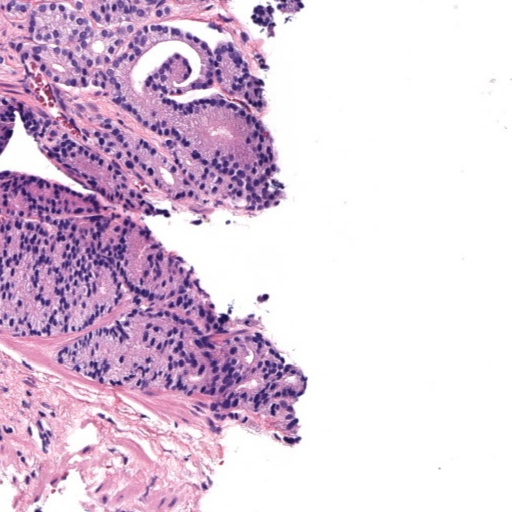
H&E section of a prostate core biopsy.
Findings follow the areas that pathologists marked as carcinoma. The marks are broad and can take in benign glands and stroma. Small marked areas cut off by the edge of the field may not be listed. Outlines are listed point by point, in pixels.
Adenocarcinoma, Gleason pattern 4 in about 70% of the tissue.
Pattern 4:
0,181 1,337 44,350 70,344 59,365 107,391 213,414 208,405 249,412 299,397 297,369 247,331 222,332 190,275 140,224 70,187
0,0 0,154 13,109 54,164 123,209 156,215 125,207 157,210 216,192 248,205 268,200 270,147 237,46 207,44 165,20 136,28 127,20 180,16 210,0